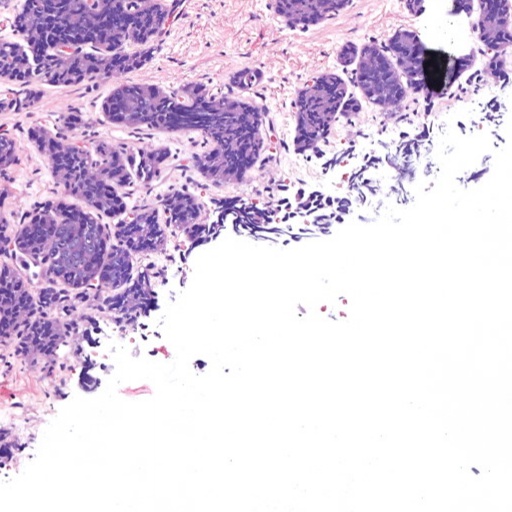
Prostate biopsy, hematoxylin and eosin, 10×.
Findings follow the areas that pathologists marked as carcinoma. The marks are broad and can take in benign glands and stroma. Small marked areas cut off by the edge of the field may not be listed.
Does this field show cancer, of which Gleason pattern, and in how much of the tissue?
Yes: prostatic adenocarcinoma, Gleason pattern 5.
Pattern 5 in about 50% of the tissue.